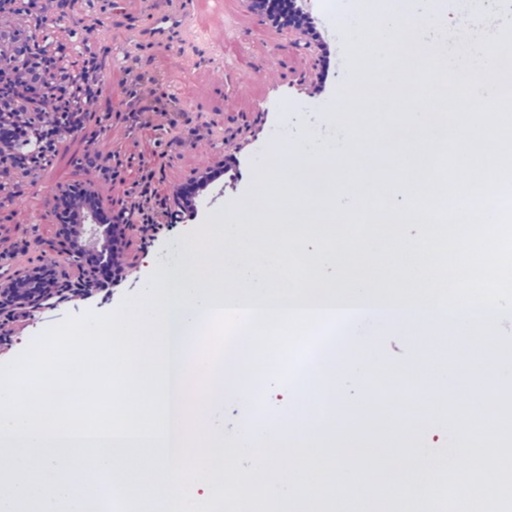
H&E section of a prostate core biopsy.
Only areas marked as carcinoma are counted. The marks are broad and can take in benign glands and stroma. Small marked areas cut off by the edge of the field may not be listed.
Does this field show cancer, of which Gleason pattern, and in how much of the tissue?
No carcinoma. Benign prostate.